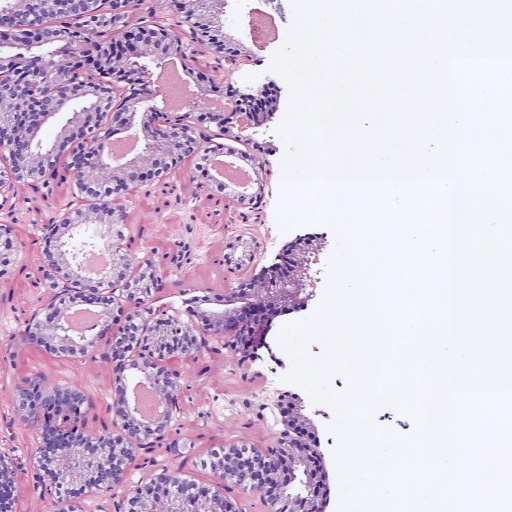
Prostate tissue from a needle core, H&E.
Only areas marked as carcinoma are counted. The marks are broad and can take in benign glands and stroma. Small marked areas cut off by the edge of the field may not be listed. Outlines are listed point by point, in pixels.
Diagnosis: prostatic adenocarcinoma
Gleason pattern 3: nearly all of the tissue
Pattern 3:
(0, 0) (0, 511) (331, 511) (332, 415) (271, 385) (329, 234) (274, 237) (285, 90) (237, 84) (286, 0) (245, 36) (231, 0)